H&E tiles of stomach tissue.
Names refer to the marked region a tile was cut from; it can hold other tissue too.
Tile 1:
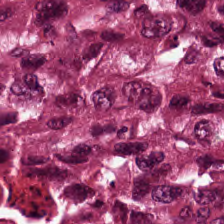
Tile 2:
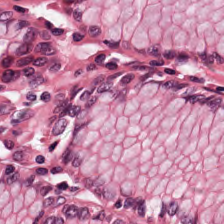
Tile 1: tumor epithelium.
Tile 2: normal gastric mucosa.